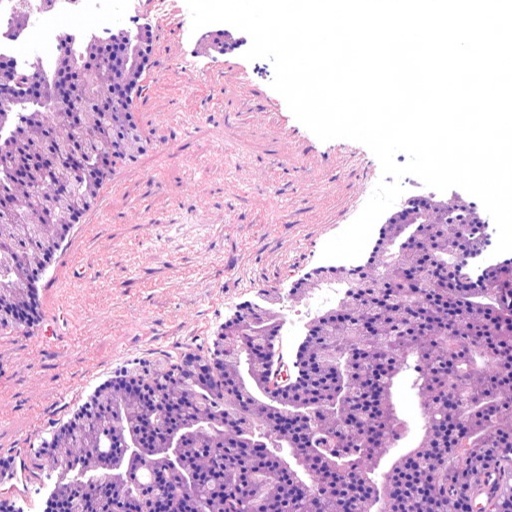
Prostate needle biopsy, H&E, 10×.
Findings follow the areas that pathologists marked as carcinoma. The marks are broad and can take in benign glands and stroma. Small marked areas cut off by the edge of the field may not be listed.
Prostatic adenocarcinoma, Gleason pattern 4 in about 60% of the tissue.